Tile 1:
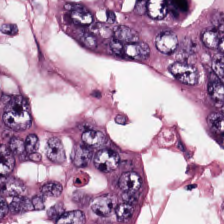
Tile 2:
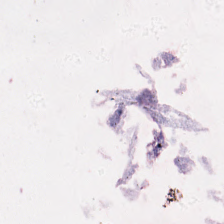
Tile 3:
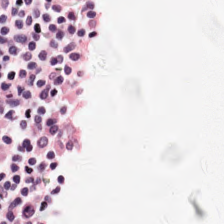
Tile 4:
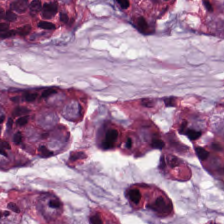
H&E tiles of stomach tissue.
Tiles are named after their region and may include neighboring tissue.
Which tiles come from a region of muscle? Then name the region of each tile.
None of them.
Tile 1: tumor epithelium.
Tile 2: mucus.
Tile 3: lymphocyte aggregate.
Tile 4: tumor epithelium.